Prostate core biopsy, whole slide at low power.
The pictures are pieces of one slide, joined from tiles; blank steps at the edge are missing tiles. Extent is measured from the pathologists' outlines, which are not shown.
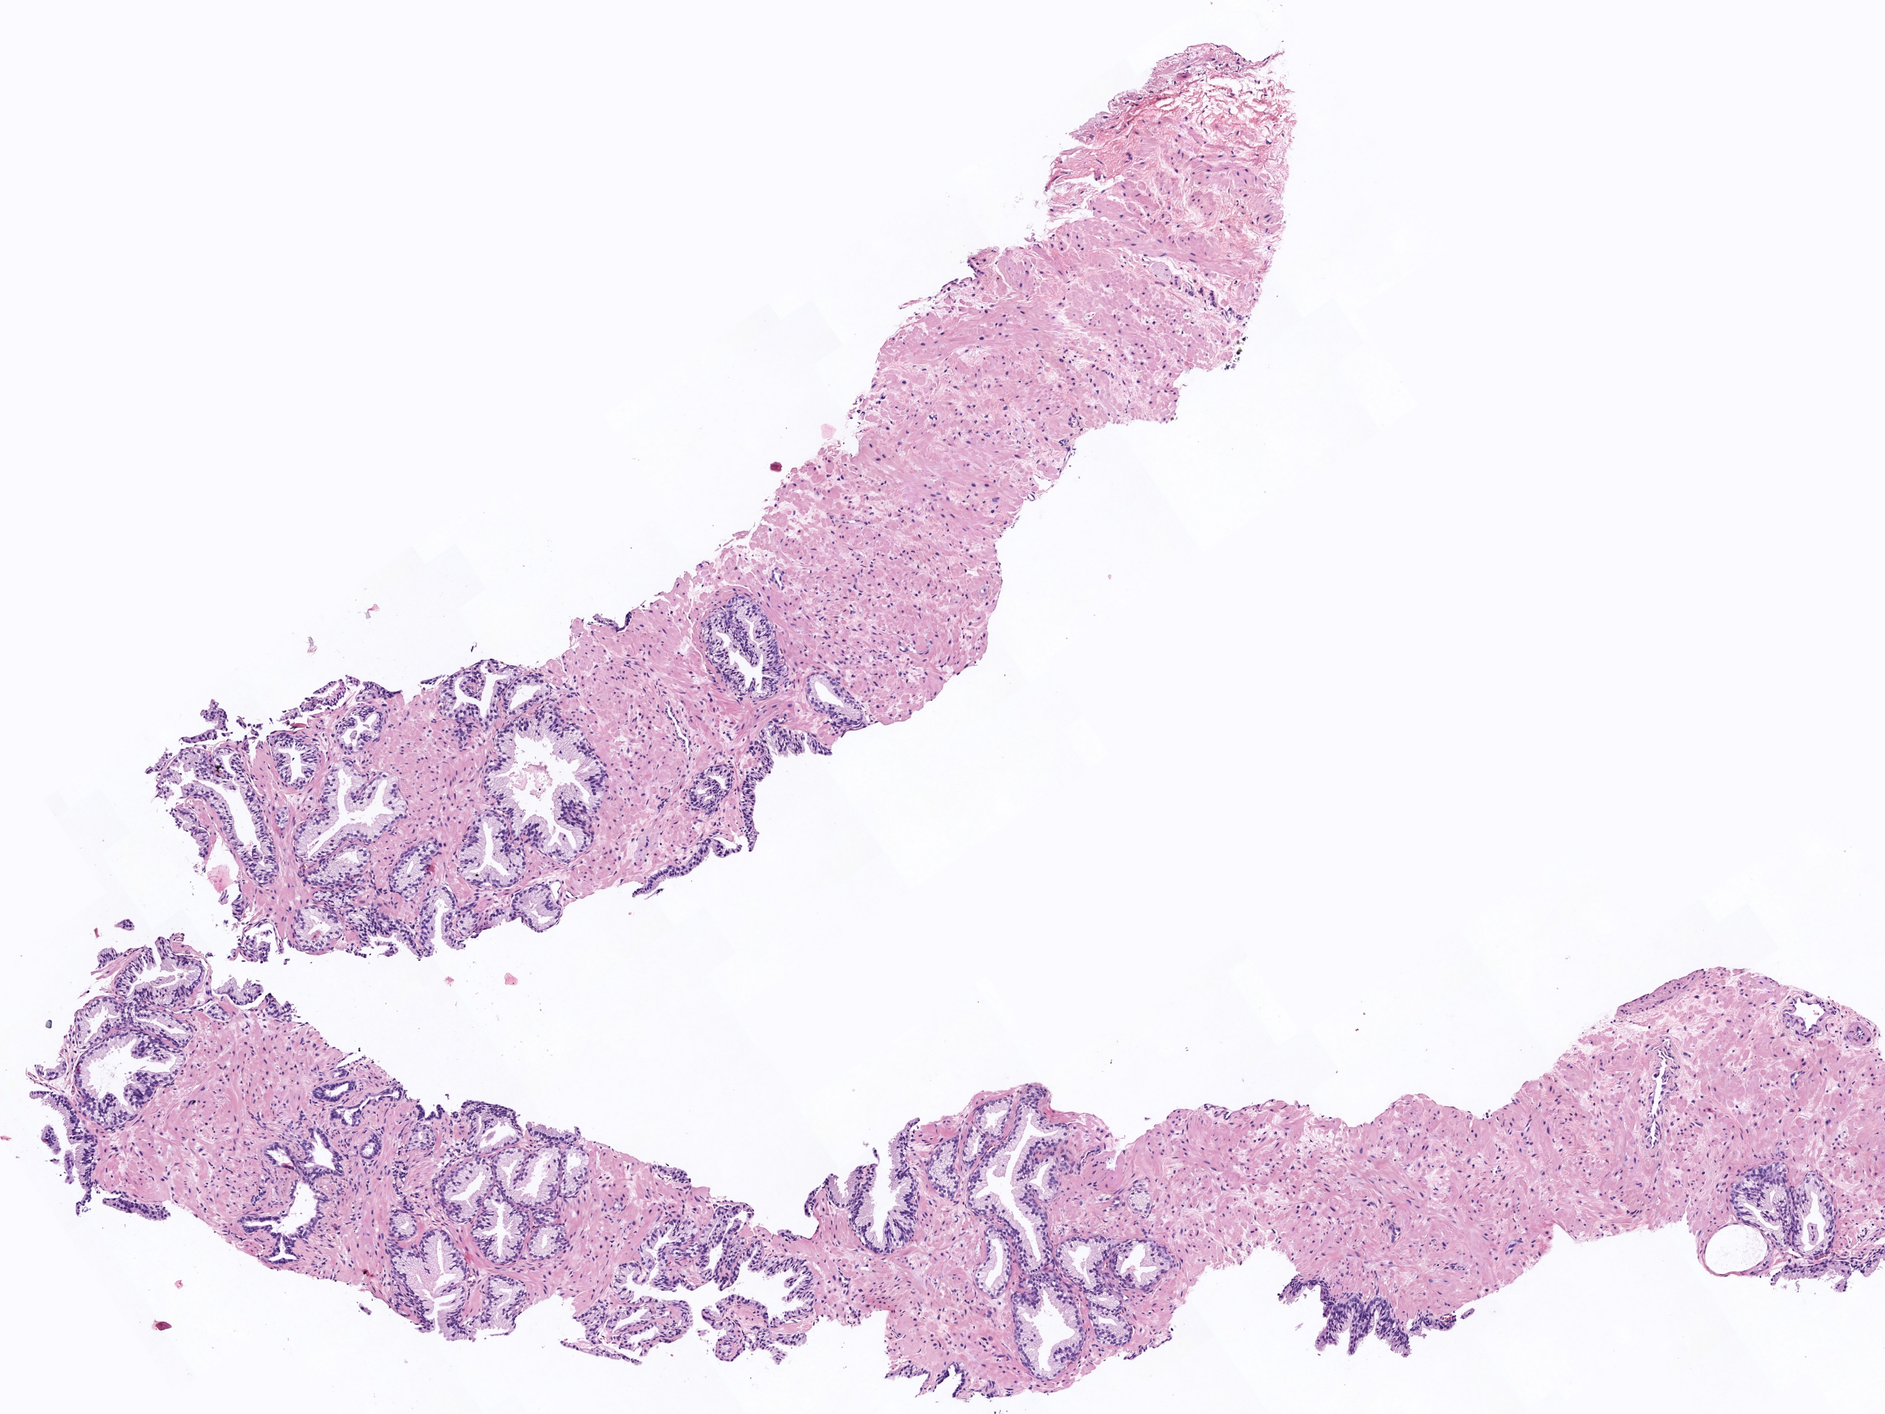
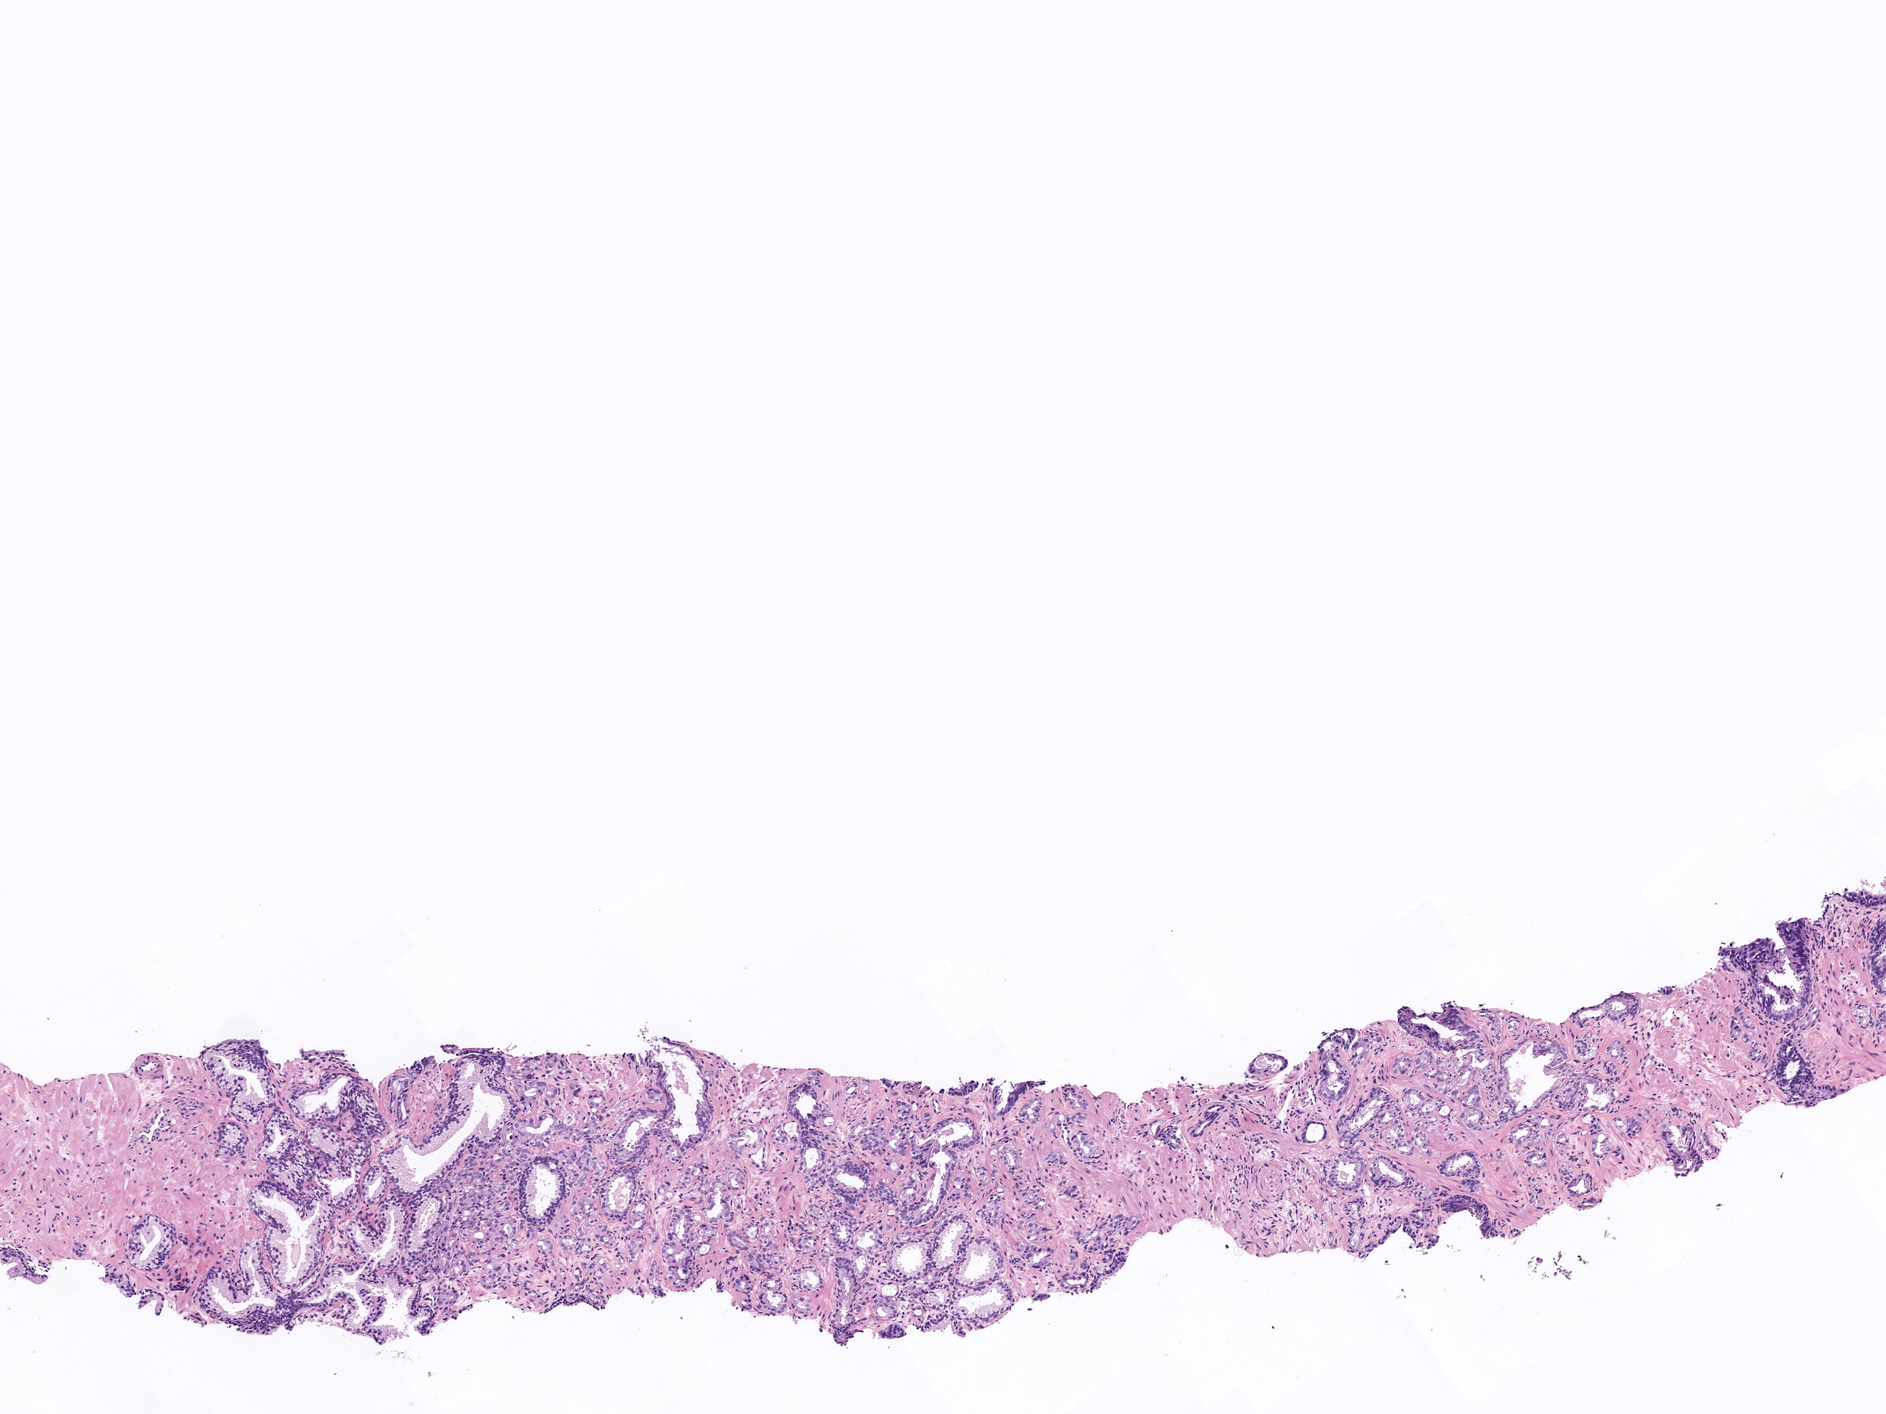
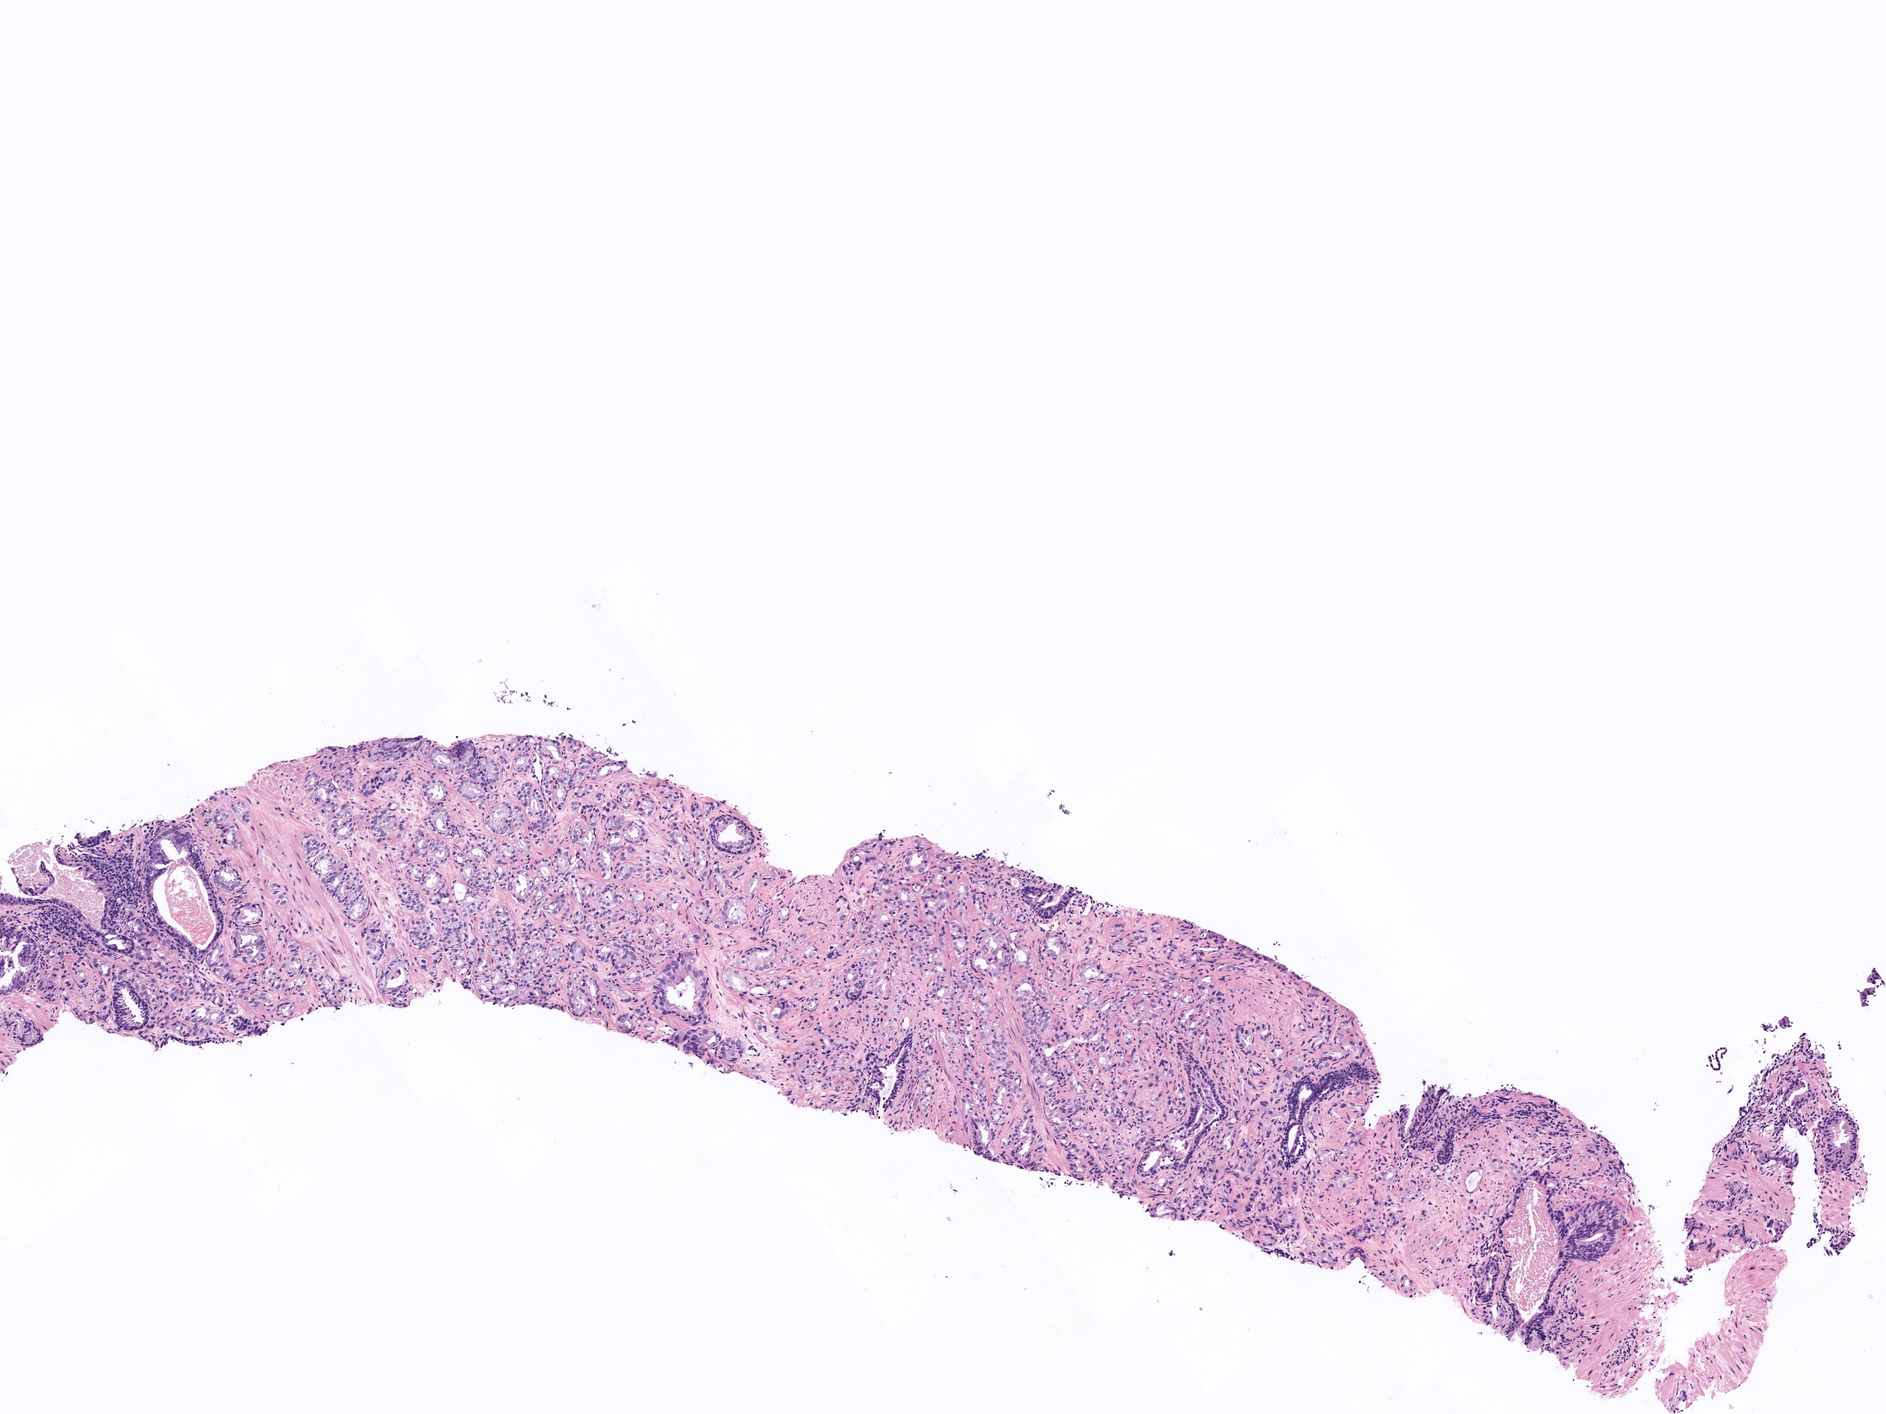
Adenocarcinoma of the prostate, Gleason score 4+3=7, grade group 3.
Carcinoma involves about 15% of the tissue.
Pattern 4 makes up nearly all of the tumor.